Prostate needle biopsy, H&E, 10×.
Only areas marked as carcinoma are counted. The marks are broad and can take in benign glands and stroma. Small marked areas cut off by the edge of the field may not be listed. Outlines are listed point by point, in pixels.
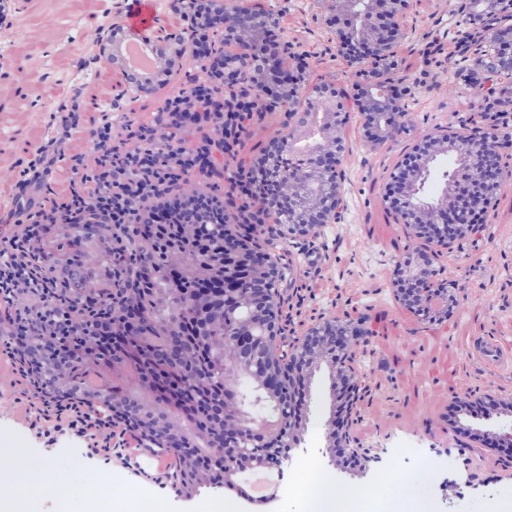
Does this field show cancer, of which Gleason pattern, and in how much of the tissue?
Yes: adenocarcinoma, Gleason pattern 3.
Pattern 3 in about 20% of the tissue.
Pattern 3:
(107, 29) (113, 64) (141, 92) (159, 94) (181, 79) (186, 62) (211, 60) (206, 73) (217, 86) (238, 81) (286, 105) (282, 129) (249, 159) (246, 174) (283, 229) (324, 234) (343, 214) (355, 112) (366, 145) (379, 151) (421, 136) (423, 118) (408, 106) (418, 90) (428, 87) (464, 111) (511, 72) (511, 0) (434, 5) (421, 78) (409, 81) (396, 63) (414, 33) (411, 0) (251, 0) (239, 13) (221, 0) (175, 0) (185, 31) (160, 40) (133, 27)
(511, 390) (473, 391) (441, 400) (430, 430) (450, 458) (511, 474)